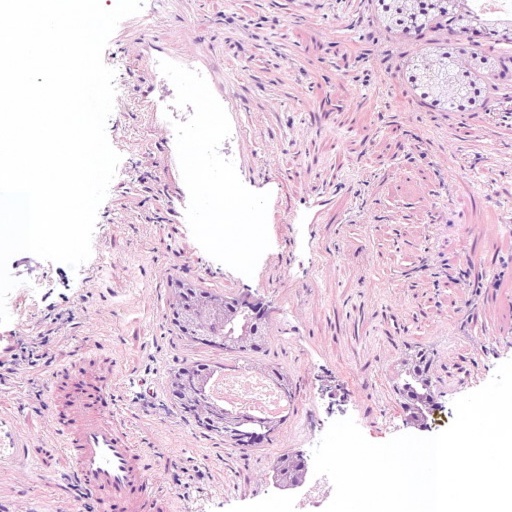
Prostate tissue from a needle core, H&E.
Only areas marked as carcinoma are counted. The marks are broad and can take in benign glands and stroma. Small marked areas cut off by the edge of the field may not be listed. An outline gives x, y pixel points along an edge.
Prostatic adenocarcinoma, Gleason pattern 3 in about 15% of the tissue.
Pattern 3:
(172, 264) (155, 280) (163, 404) (198, 444) (244, 456) (287, 426) (303, 400) (292, 373) (277, 360) (285, 306) (224, 294)
(357, 0) (360, 20) (391, 37) (436, 42) (448, 50) (472, 45) (511, 50) (511, 25) (501, 24) (498, 0) (486, 0) (485, 5) (473, 5) (472, 0)